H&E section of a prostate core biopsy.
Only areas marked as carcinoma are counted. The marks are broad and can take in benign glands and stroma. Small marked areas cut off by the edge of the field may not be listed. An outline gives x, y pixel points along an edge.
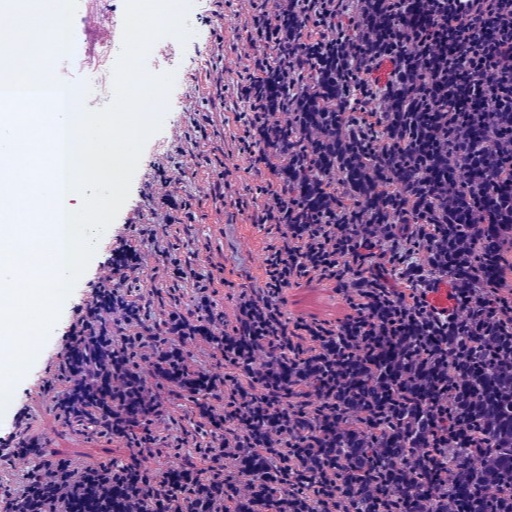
Adenocarcinoma of the prostate, Gleason pattern 5 in nearly all of the tissue.
Pattern 5:
223,0 138,249 0,430 0,511 511,511 490,290 511,87 427,0